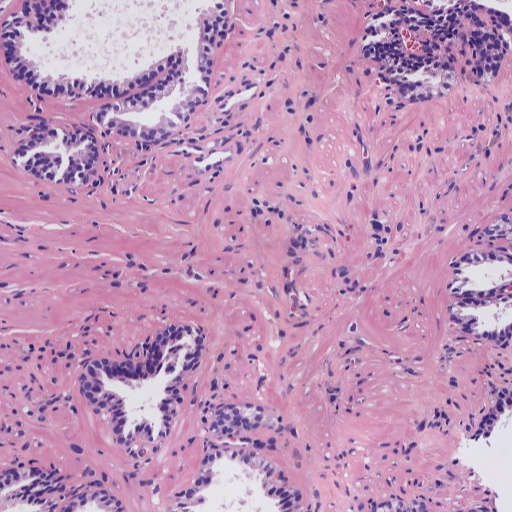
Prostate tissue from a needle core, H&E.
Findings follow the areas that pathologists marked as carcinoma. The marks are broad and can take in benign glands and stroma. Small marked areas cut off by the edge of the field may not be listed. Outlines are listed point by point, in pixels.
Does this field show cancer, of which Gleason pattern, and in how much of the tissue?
No carcinoma. Benign prostate.